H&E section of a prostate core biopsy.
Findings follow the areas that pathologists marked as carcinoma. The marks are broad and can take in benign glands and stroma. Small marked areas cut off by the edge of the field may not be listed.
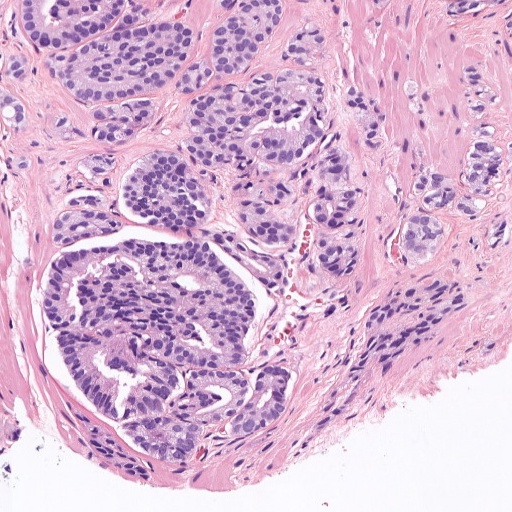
Prostatic adenocarcinoma, Gleason pattern 4 in about 55% of the tissue.
Cribriform glands are present.